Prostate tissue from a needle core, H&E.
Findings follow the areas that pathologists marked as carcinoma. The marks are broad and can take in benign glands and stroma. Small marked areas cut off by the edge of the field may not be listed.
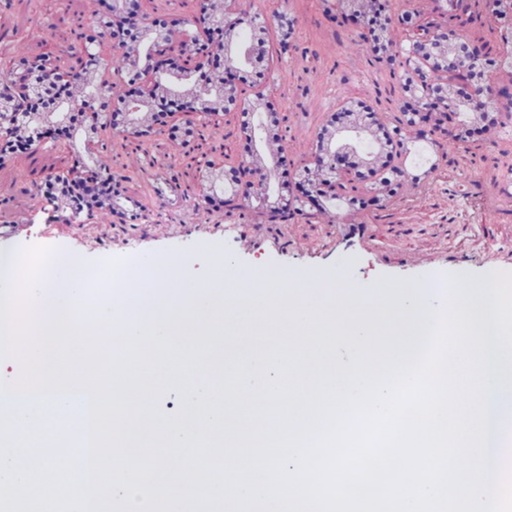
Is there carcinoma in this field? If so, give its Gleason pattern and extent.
Yes: adenocarcinoma, Gleason pattern 4.
Pattern 4 in about 65% of the tissue.